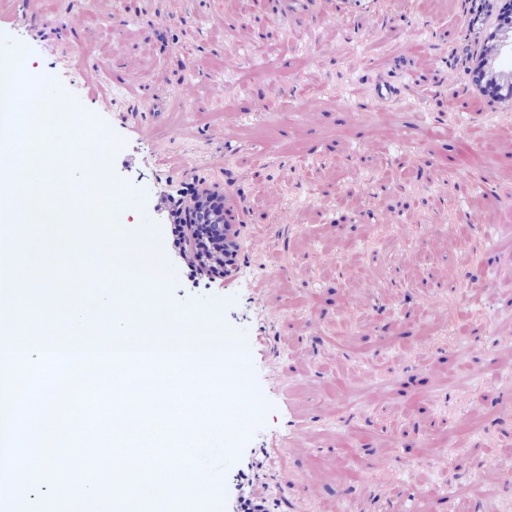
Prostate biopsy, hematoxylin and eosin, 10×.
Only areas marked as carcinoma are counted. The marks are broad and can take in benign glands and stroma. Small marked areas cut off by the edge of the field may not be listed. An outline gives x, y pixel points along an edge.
No carcinoma. Benign prostate.